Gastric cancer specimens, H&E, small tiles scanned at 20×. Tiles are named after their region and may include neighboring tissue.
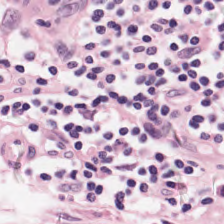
Region of lymphocyte aggregate.
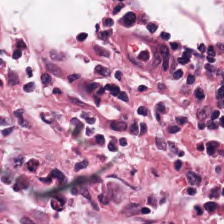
Region of stroma.
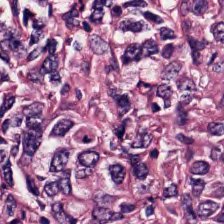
Region of tumor epithelium.
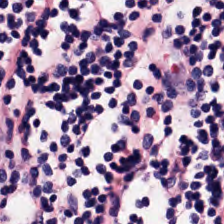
Region of lymphocyte aggregate.